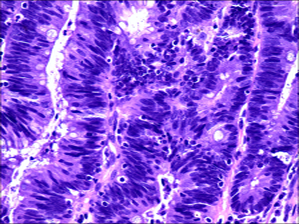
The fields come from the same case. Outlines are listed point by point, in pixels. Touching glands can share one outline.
H&E section of a colorectal biopsy at high power.
Glands in the picture above:
71,0 0,0 0,138 11,147 45,135 53,109 44,69
20,156 6,157 0,153 0,188 2,189 10,181 12,171 22,160
79,0 76,26 62,50 59,71 68,102 67,133 48,164 23,174 19,187 23,199 13,212 13,223 66,223 72,216 74,196 69,190 78,189 100,170 100,142 108,124 91,115 106,105 98,96 101,82 110,74 119,98 127,100 142,87 154,96 141,99 128,112 127,142 122,146 125,174 90,208 99,223 133,223 134,215 158,201 156,177 168,171 179,180 182,199 167,214 166,223 216,223 220,188 235,156 238,113 244,103 249,109 246,156 232,188 231,207 263,210 279,187 285,167 271,154 298,155 298,73 284,106 277,108 298,50 298,0 233,0 208,52 193,46 182,29 208,18 214,9 211,0 187,6 179,24 173,26 167,22 171,0 156,0 161,11 156,25 163,34 162,41 152,45 153,54 138,51 123,32 113,32 114,17 130,0
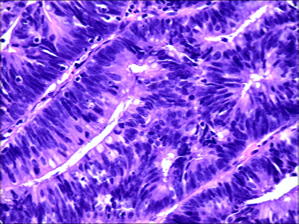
Glands in the picture above:
129,0 0,0 0,36 18,20 0,52 0,131 20,122 28,104 96,36 113,31
298,0 276,0 279,12 231,41 204,38 246,17 248,0 126,23 0,151 0,183 62,164 132,102 75,164 23,200 0,199 0,223 134,223 192,193 265,133 298,123
298,132 272,143 260,158 241,163 230,184 195,195 162,223 298,223 298,185 276,199 246,202 270,191 298,165
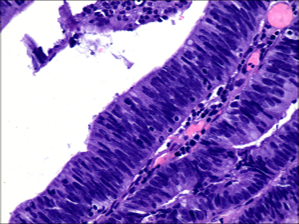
Glands in the picture above:
0,31 14,14 19,13 28,4 32,3 33,0 0,0
272,0 210,0 185,44 94,116 87,149 9,223 91,223 234,71
23,42 38,70 59,51 71,47 84,33 133,30 140,23 160,21 178,10 185,10 191,0 97,0 75,15 71,14 68,4 64,2 59,8 59,22 65,38 45,55 28,35 23,37
298,11 232,102 233,109 212,123 194,149 124,200 103,223 205,223 244,203 298,153 298,110 259,146 236,146 266,132 298,98
298,166 232,223 298,223
Impression: high-grade dysplasia (intraepithelial neoplasia).